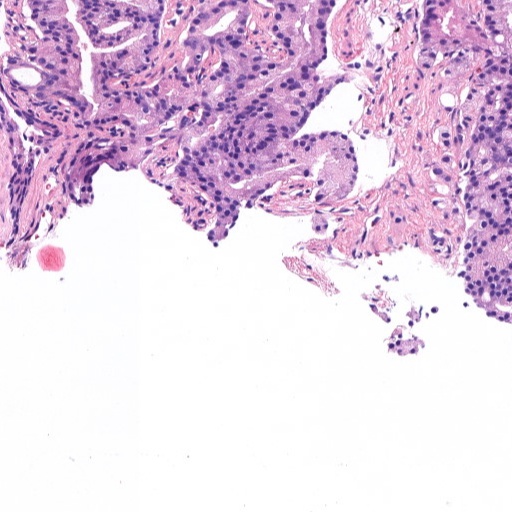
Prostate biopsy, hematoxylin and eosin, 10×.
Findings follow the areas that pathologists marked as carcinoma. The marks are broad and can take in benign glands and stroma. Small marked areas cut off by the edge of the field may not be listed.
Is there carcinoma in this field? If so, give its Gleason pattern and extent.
Yes: prostatic adenocarcinoma, Gleason pattern 4.
Pattern 4 in about 80% of the tissue.